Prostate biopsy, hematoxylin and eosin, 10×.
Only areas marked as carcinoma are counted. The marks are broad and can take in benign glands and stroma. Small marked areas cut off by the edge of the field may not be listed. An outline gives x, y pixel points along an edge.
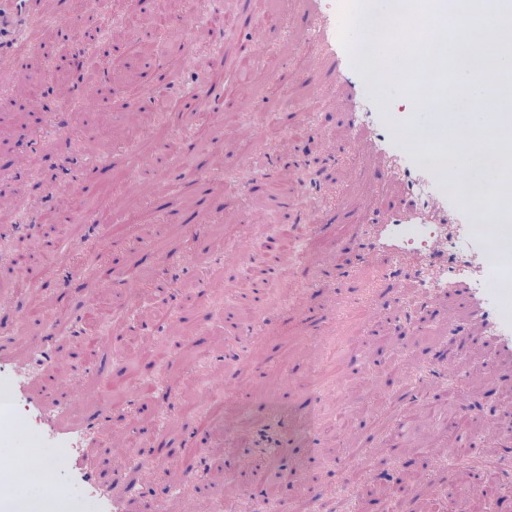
Benign prostatic tissue; no carcinoma.